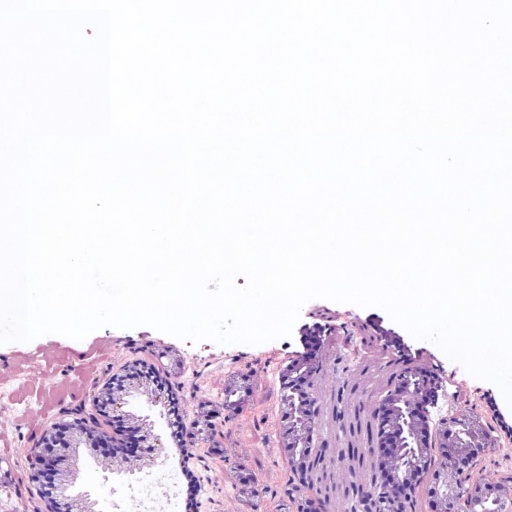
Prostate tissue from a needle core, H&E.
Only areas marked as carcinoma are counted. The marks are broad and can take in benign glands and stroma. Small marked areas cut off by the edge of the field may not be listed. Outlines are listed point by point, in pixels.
Diagnosis: adenocarcinoma
Gleason pattern 3: about 25% of the tissue
Pattern 3:
0,451 0,511 46,511 39,499 31,494 24,480 16,476 9,456
155,346 160,367 176,384 177,412 197,456 203,511 272,511 265,466 269,413 254,364 212,346
440,420 425,440 423,498 429,511 511,511 511,444 493,441 469,412